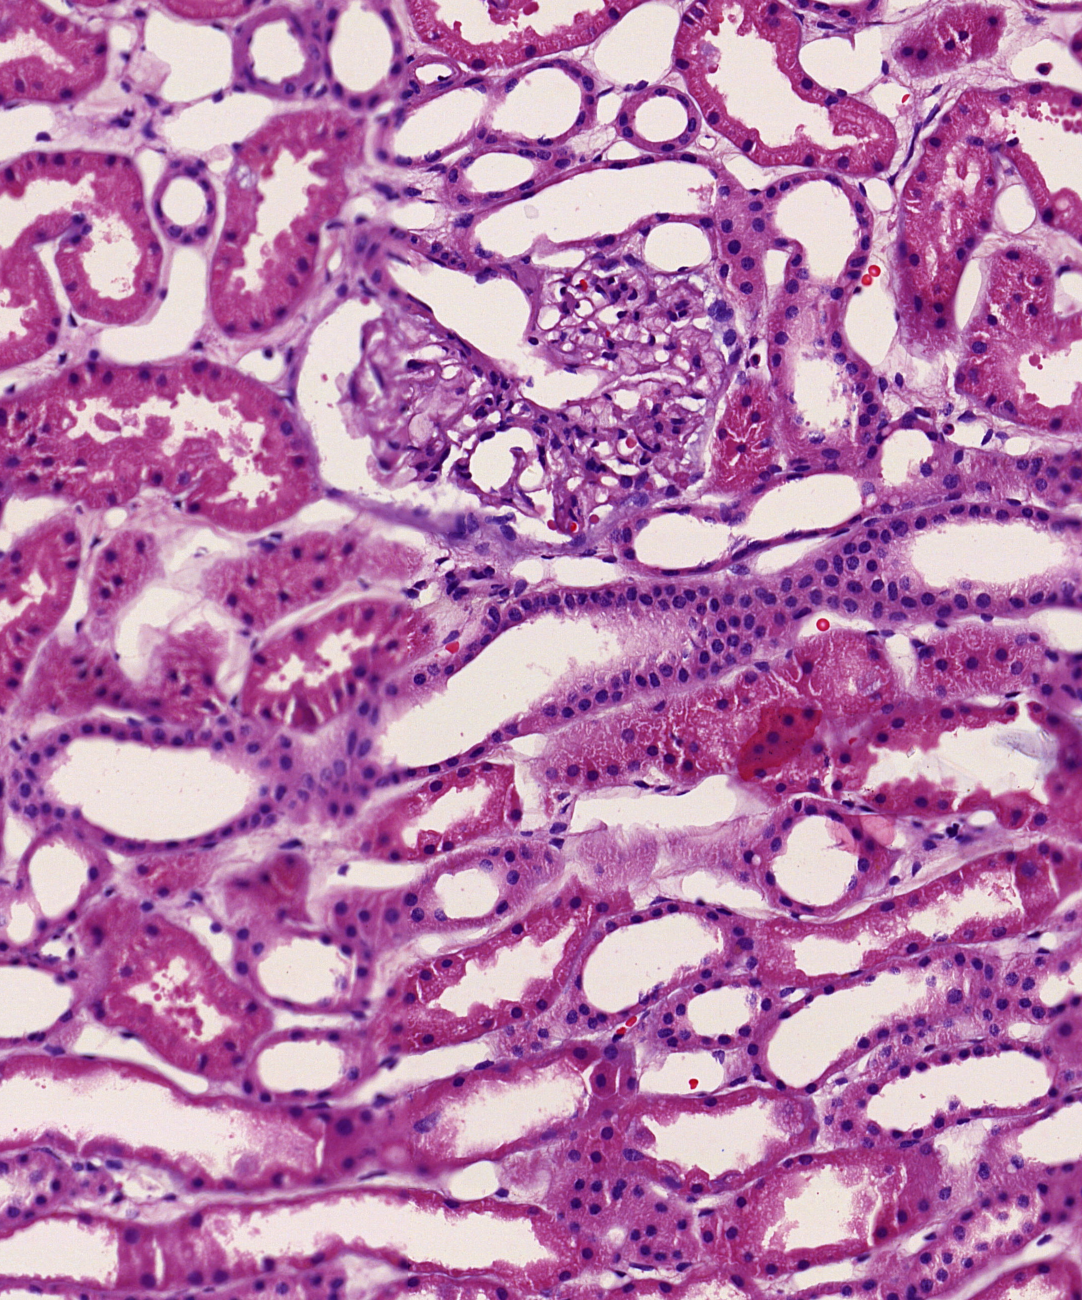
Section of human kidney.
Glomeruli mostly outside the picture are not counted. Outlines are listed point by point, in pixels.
Normal glomerulus: 707,142 515,170 388,225 321,297 292,391 311,489 403,535 583,565 669,503 726,421 759,225
One normal glomerulus.